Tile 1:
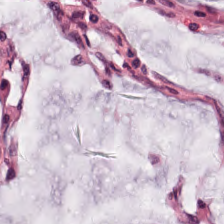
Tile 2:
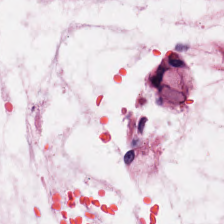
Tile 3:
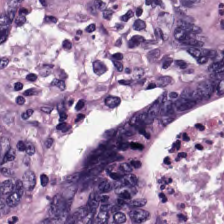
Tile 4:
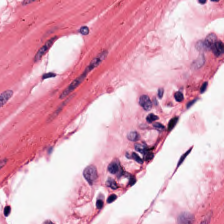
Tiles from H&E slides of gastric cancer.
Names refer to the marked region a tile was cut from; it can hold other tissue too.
Tile 1: mucus.
Tile 2: mucus.
Tile 3: tumor epithelium.
Tile 4: muscle.